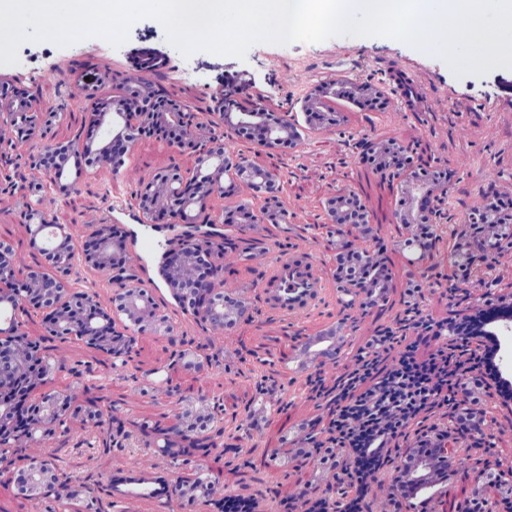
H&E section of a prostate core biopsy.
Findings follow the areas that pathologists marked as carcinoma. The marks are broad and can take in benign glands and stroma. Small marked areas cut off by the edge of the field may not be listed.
Adenocarcinoma, Gleason pattern 4 in nearly all of the tissue.
No cribriform glands.